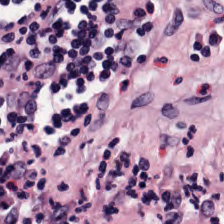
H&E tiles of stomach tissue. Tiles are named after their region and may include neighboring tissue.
Lymphocyte aggregate.
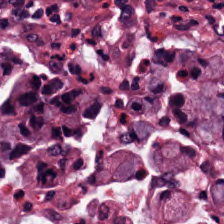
Tumor epithelium.
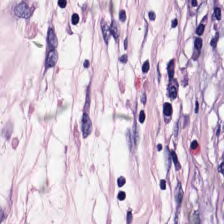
Stroma.
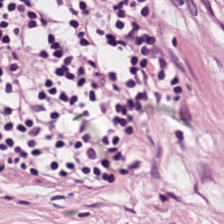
Lymphocyte aggregate.
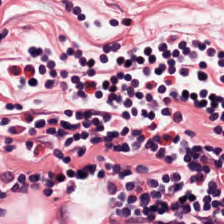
Lymphocyte aggregate.
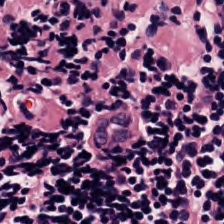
Lymphocyte aggregate.